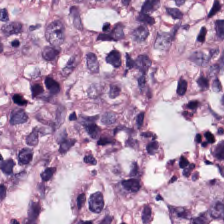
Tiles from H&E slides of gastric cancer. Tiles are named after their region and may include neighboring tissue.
Tissue type: tumor epithelium.
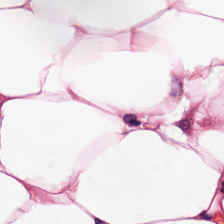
Tissue type: adipose tissue.
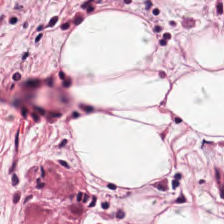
Tissue type: adipose tissue.
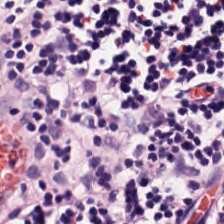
Tissue type: lymphocyte aggregate.